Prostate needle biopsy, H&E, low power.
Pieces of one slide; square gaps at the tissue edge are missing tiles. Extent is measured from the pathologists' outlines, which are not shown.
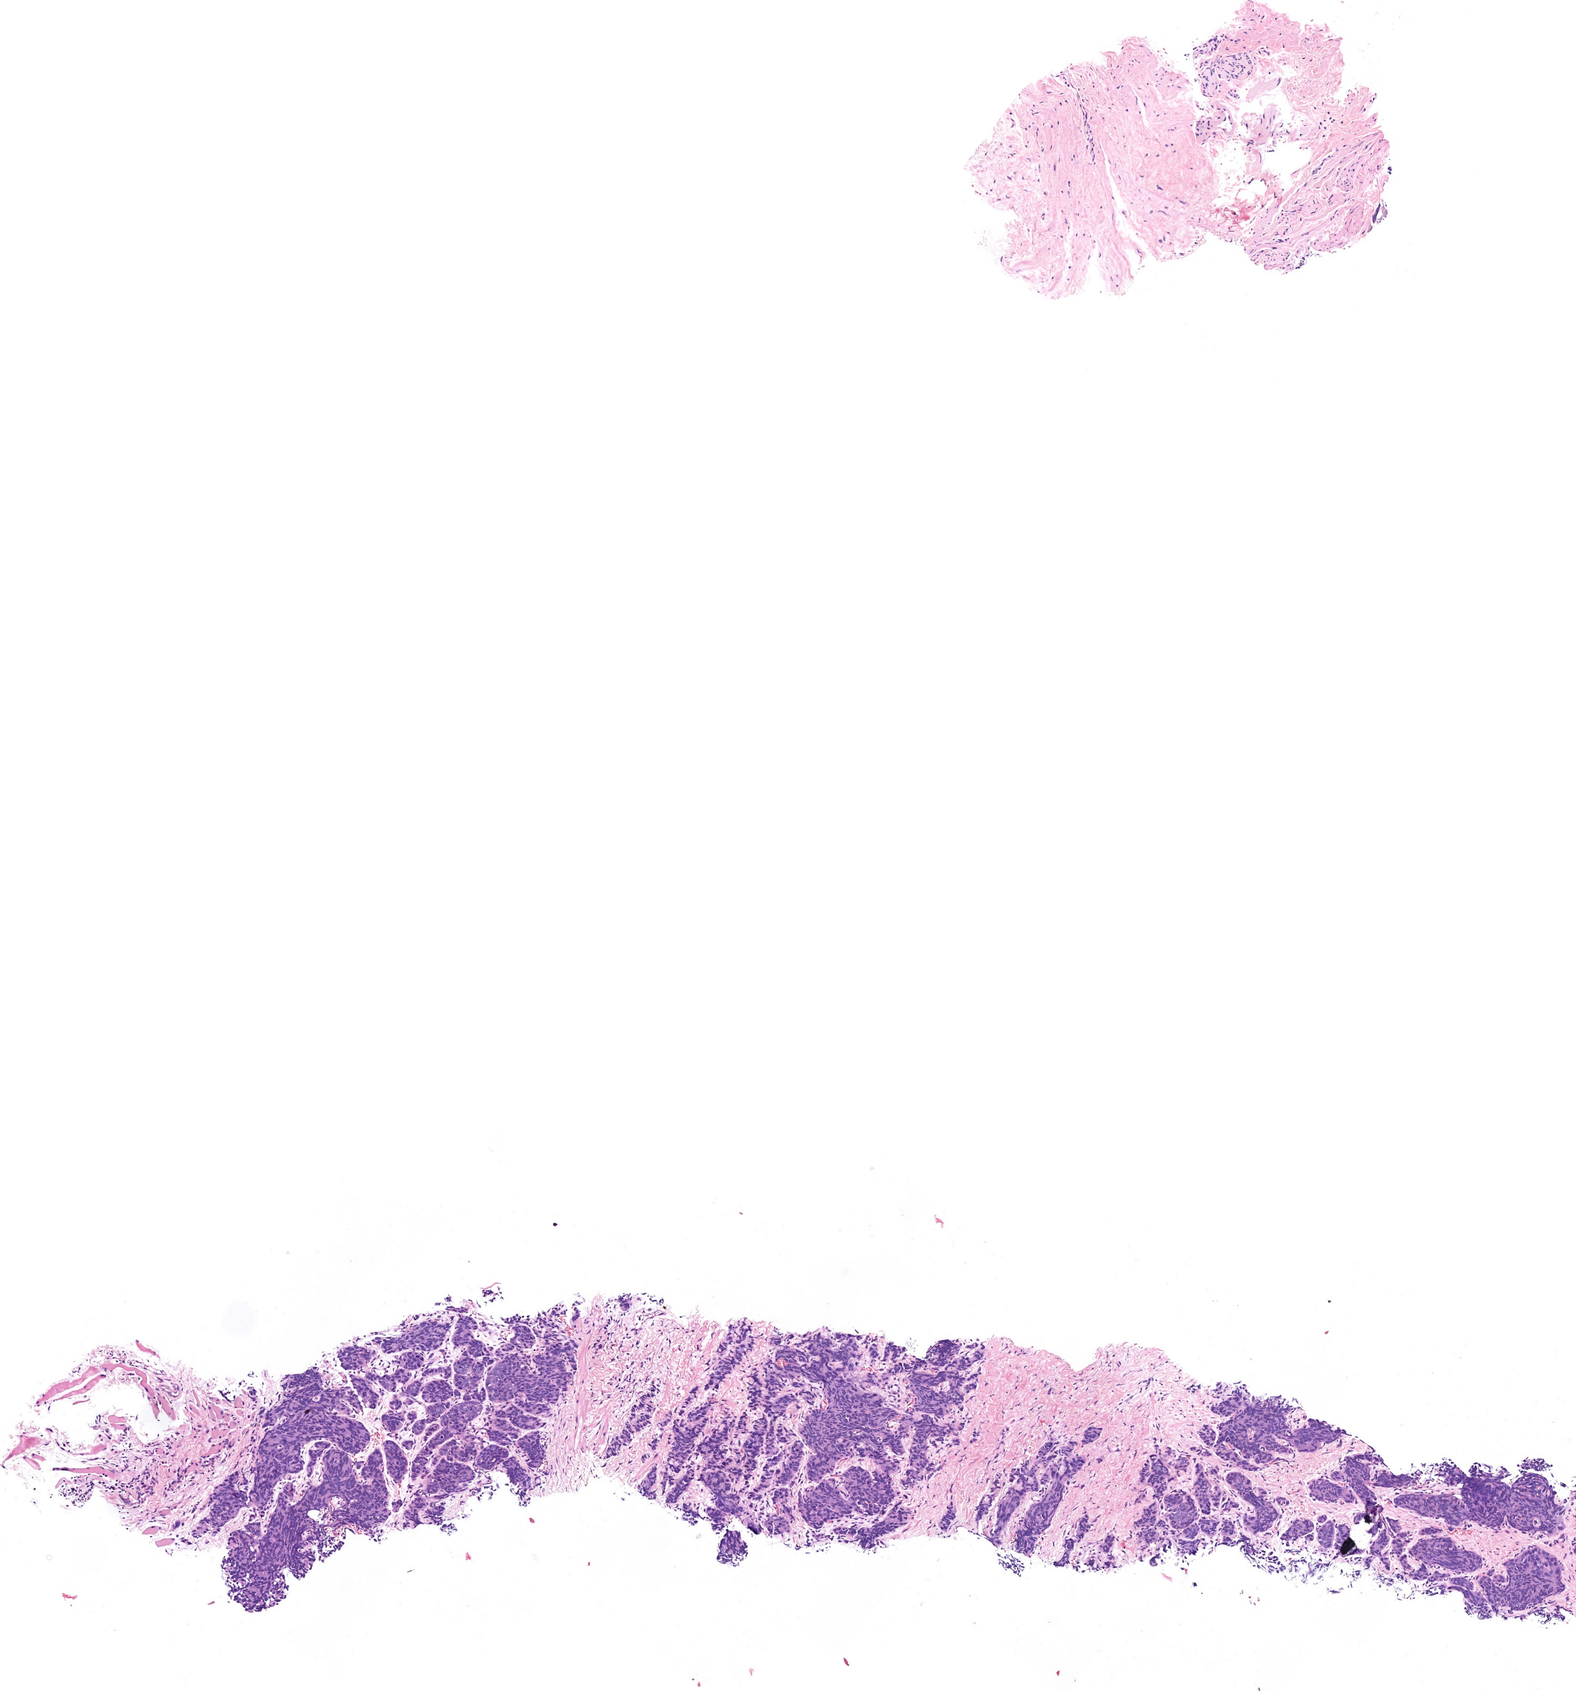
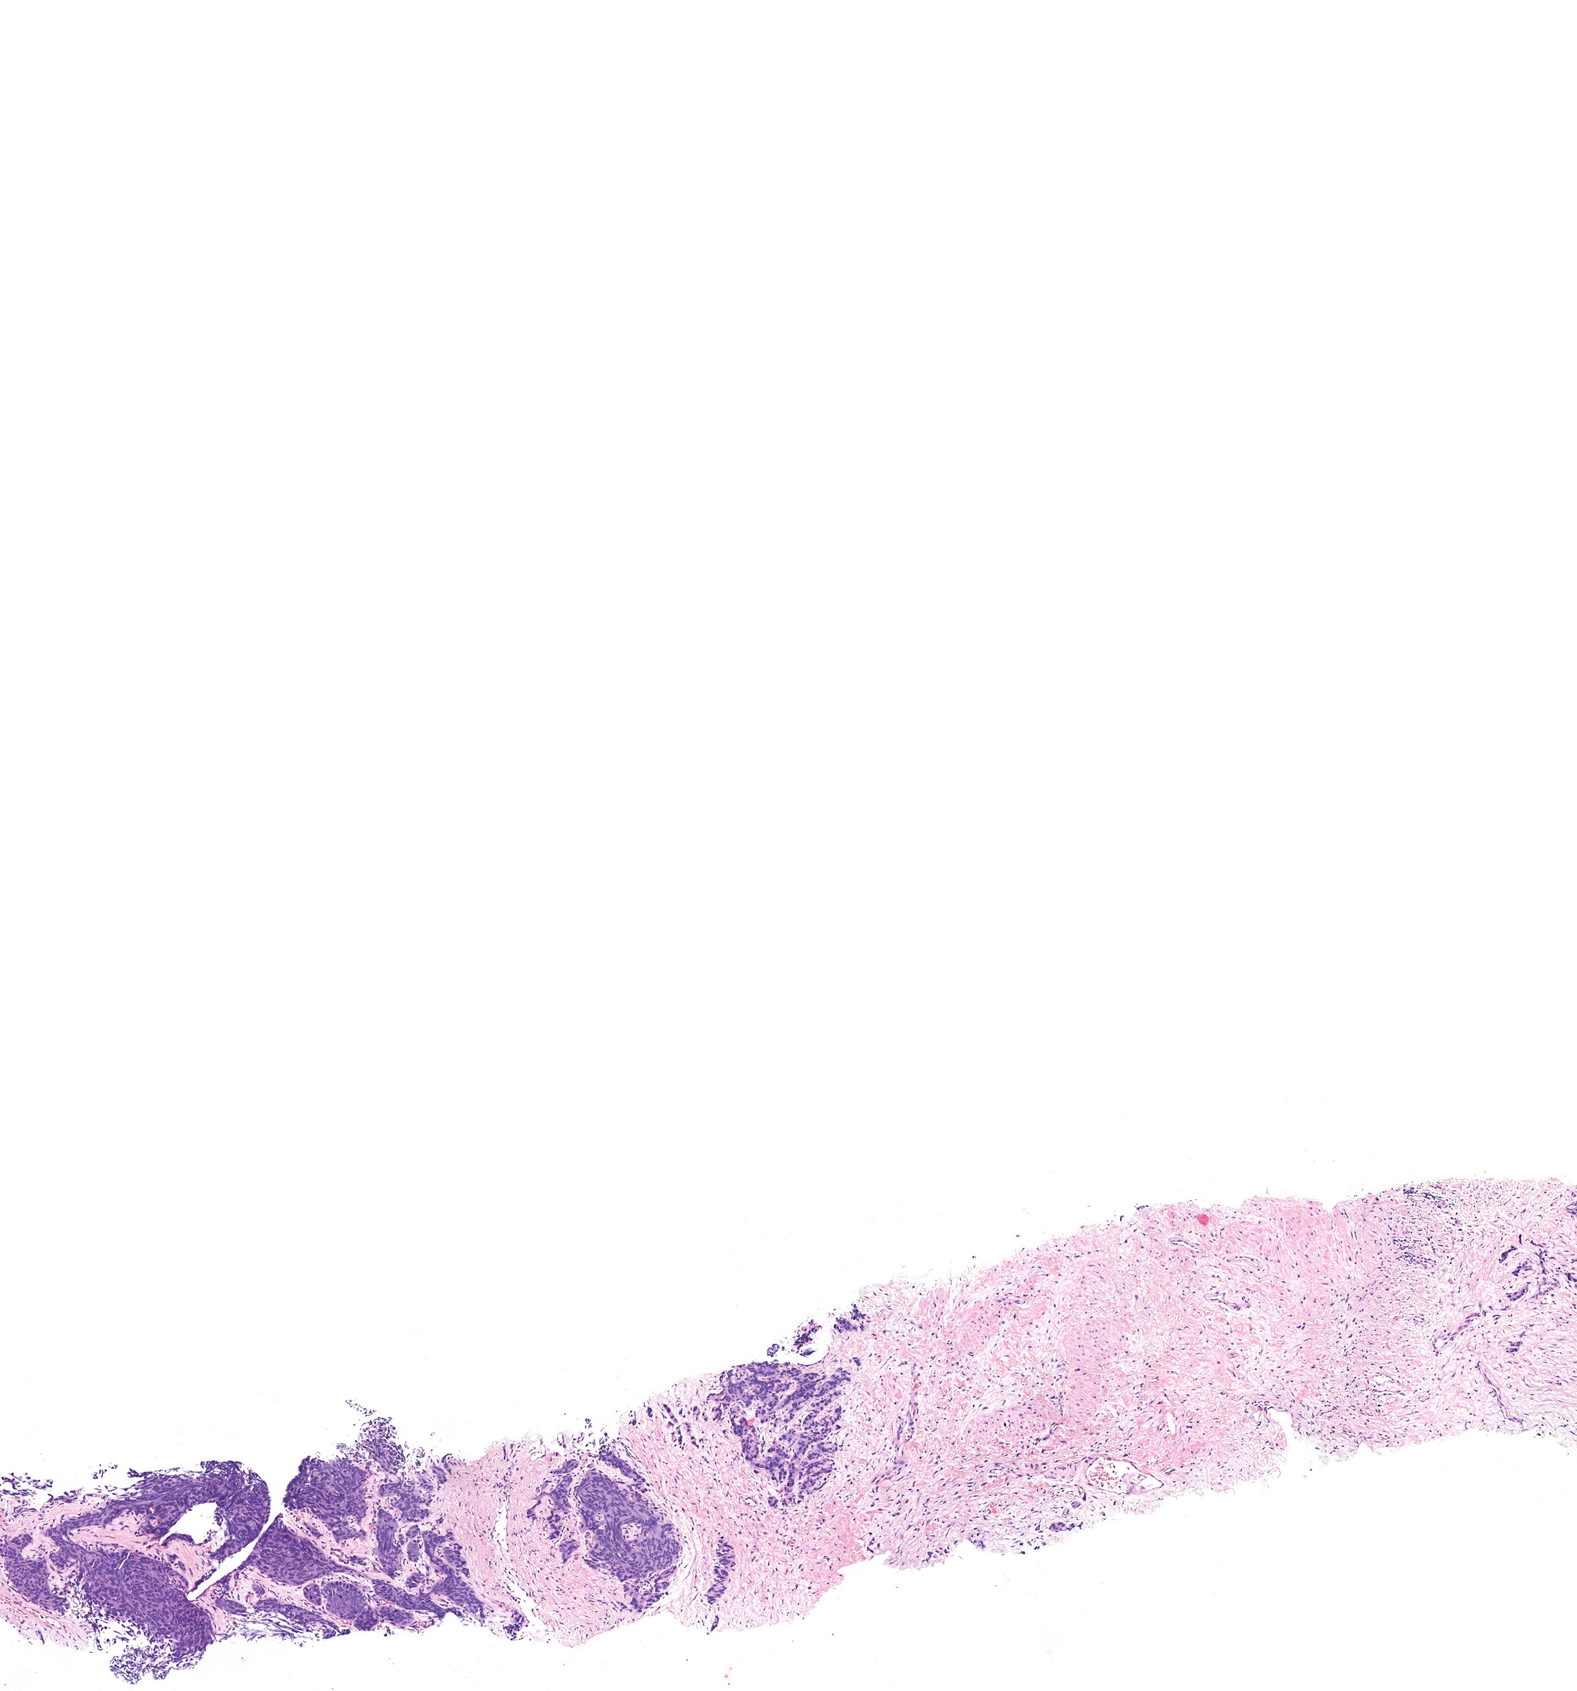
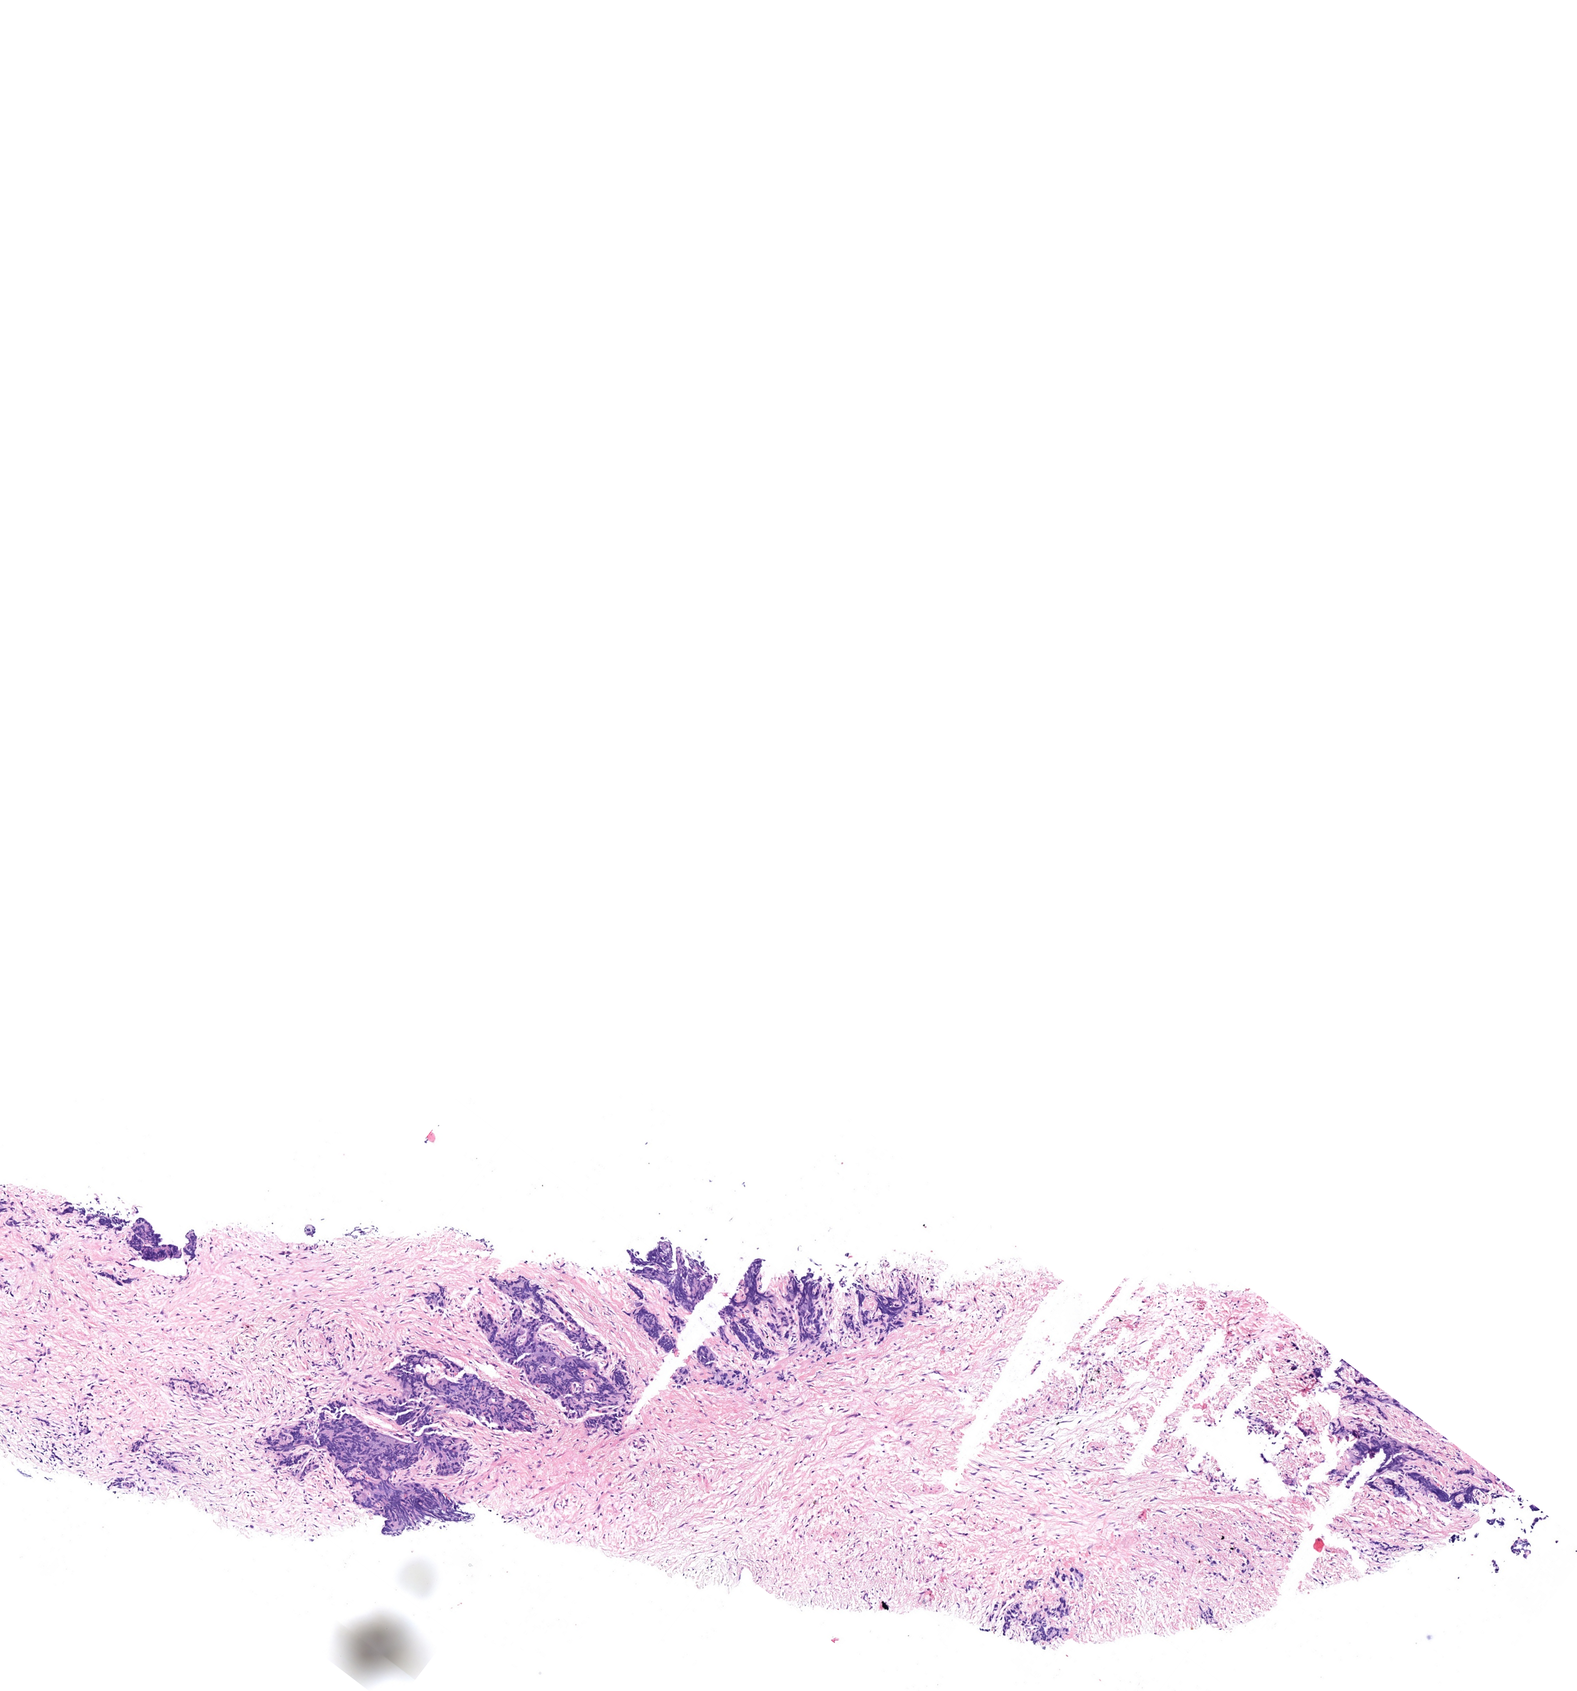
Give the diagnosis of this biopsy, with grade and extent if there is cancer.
Prostatic adenocarcinoma, Gleason score 5+5=10, grade group 5.
Carcinoma involves about 20% of the tissue.